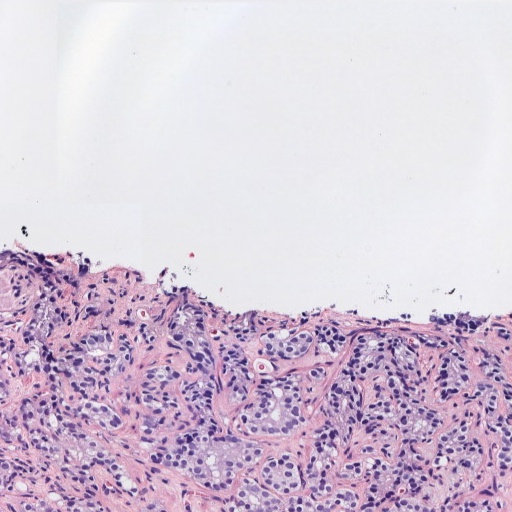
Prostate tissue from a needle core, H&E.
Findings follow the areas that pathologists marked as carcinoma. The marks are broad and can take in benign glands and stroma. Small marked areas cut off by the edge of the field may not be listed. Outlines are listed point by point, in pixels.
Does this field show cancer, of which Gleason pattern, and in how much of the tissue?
Yes: adenocarcinoma, Gleason pattern 4.
Pattern 4 in about 85% of the tissue.
Pattern 4:
0,288 0,511 511,511 511,317 402,347 238,347 115,297